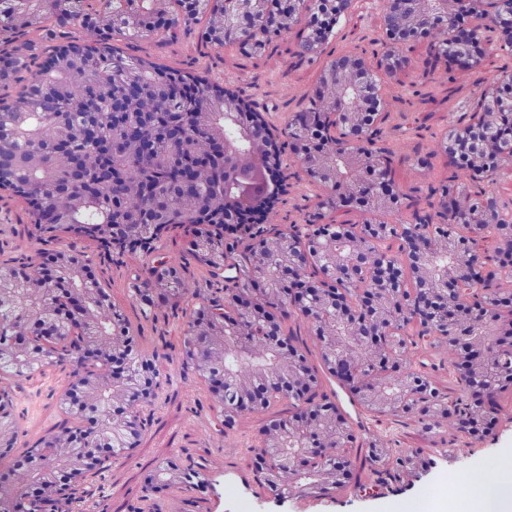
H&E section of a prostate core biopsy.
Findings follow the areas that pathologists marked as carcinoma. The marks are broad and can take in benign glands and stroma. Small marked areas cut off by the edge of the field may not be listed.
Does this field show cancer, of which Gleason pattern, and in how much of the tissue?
Yes: adenocarcinoma of the prostate, Gleason pattern 4.
Pattern 4 in about 80% of the tissue.
There is a cribriform component.